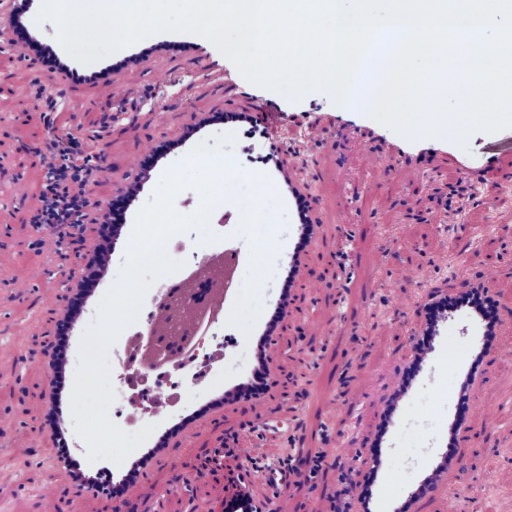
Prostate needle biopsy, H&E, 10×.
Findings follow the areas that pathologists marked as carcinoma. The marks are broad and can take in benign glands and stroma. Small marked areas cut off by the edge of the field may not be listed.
No carcinoma. Benign prostate.